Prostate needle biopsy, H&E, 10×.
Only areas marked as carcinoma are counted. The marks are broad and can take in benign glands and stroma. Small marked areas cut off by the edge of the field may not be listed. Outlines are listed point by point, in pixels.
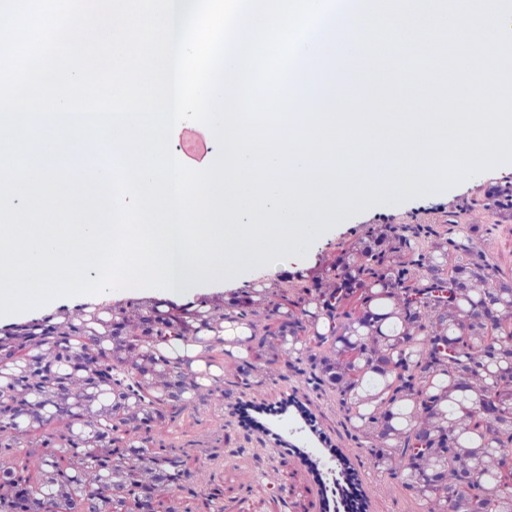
Diagnosis: prostatic adenocarcinoma
Gleason pattern 4: about 80% of the tissue
Cribriform pattern: absent.
Pattern 4:
(511, 185) (356, 231) (297, 282) (306, 310) (286, 283) (0, 337) (0, 511) (182, 511) (172, 491) (233, 451) (240, 424) (168, 439) (169, 422) (303, 381) (307, 309) (321, 410) (411, 496) (385, 511) (511, 511)